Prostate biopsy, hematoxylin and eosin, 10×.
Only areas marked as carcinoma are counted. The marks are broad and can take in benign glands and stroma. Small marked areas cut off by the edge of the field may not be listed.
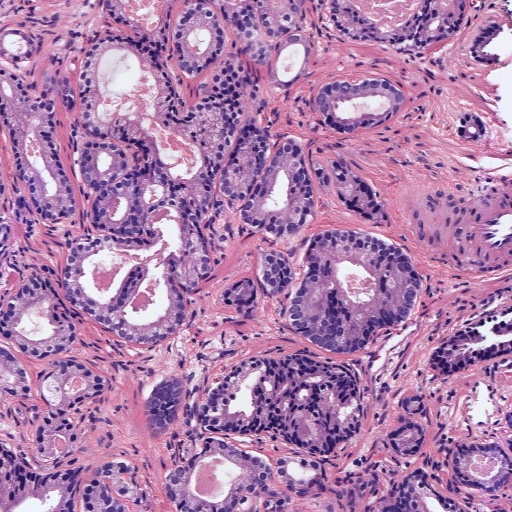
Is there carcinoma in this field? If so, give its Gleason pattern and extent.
Yes: adenocarcinoma, Gleason pattern 4.
Pattern 4 in about 25% of the tissue.
There is a cribriform component.